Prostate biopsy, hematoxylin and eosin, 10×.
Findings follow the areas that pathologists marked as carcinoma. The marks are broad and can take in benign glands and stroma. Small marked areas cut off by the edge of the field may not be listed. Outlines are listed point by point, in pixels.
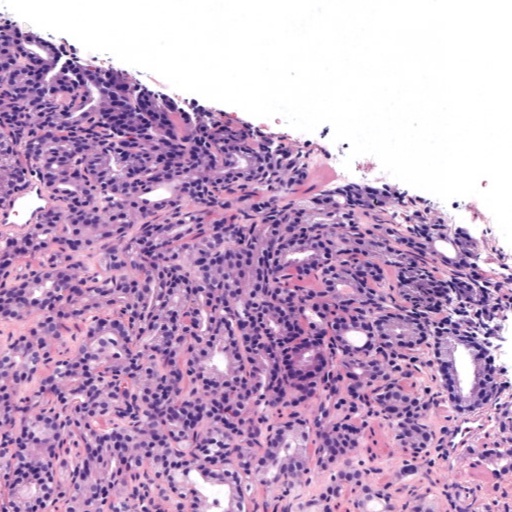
Adenocarcinoma of the prostate, Gleason pattern 4 in nearly all of the tissue.
Pattern 4:
0,32 0,511 431,511 511,396 488,251